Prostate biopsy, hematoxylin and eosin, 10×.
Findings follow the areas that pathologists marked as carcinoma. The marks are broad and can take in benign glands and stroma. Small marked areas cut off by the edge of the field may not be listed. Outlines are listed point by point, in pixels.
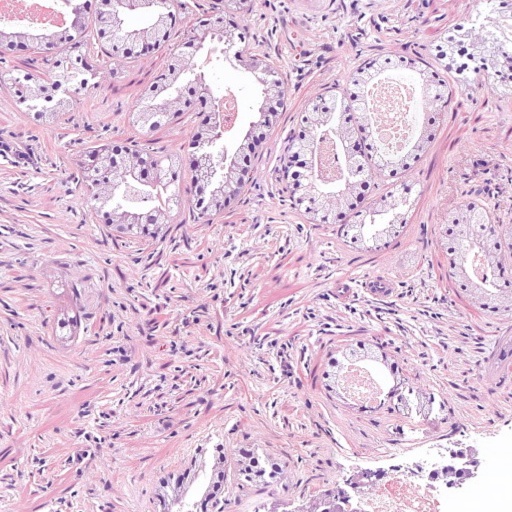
Adenocarcinoma, Gleason pattern 3 in nearly all of the tissue.
Pattern 3:
0,0 2,463 122,511 397,511 511,424 511,47 489,34 511,0